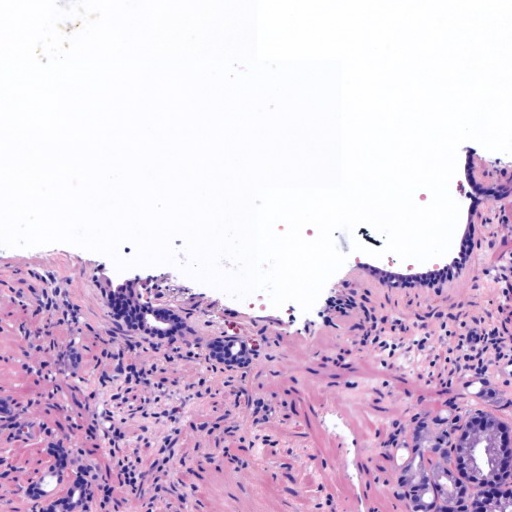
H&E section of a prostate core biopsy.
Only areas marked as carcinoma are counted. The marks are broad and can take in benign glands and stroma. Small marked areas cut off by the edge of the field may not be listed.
Diagnosis: adenocarcinoma of the prostate
Gleason pattern 4: about 10% of the tissue
No cribriform glands.